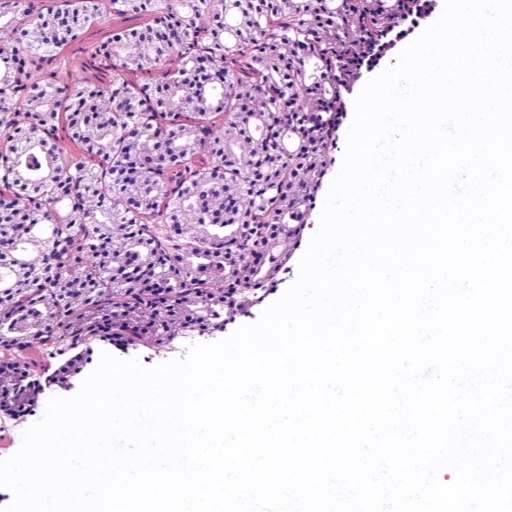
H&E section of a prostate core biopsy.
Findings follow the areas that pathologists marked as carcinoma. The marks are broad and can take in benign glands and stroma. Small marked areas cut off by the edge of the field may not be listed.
Diagnosis: adenocarcinoma
Gleason pattern 4: nearly all of the tissue